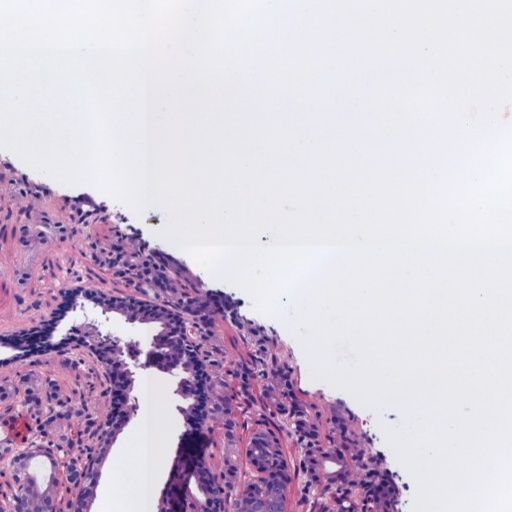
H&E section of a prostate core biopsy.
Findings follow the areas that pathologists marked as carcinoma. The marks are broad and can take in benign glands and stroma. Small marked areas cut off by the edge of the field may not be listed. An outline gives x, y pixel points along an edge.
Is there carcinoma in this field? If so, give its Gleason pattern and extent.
Yes: adenocarcinoma, Gleason pattern 4.
Pattern 4 in about 75% of the tissue.
Cribriform pattern: absent.
Pattern 4:
0,211 0,511 96,511 105,468 142,408 139,372 171,379 179,417 153,511 408,511 404,476 312,418 311,404 230,363 229,349 188,335 187,322 159,322 133,295 91,280 49,225